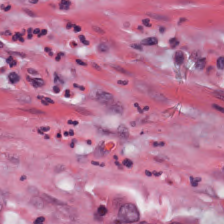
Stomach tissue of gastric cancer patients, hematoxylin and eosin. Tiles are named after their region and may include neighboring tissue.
Region of stroma.
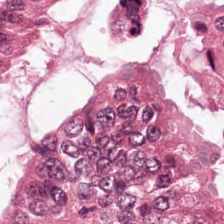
Region of tumor epithelium.